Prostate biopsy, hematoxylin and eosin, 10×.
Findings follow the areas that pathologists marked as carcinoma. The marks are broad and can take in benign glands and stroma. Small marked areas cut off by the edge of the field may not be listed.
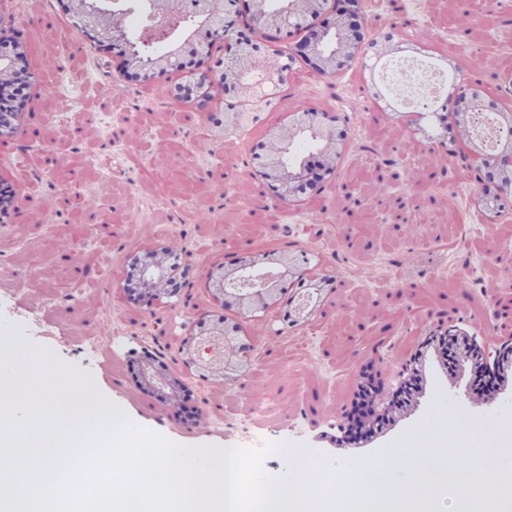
Adenocarcinoma of the prostate, Gleason pattern 3 in about 45% of the tissue.